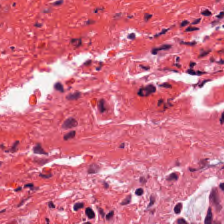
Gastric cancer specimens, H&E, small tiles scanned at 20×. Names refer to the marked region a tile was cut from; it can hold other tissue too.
Tissue class: debris.
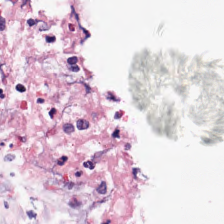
Tissue class: debris.
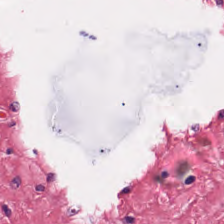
Tissue class: mucin.
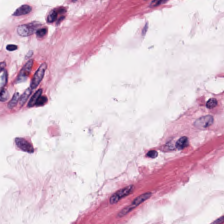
Tissue class: mucin.
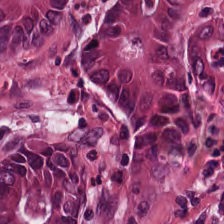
Tissue class: tumor epithelium.
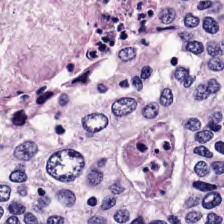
Tissue class: tumor epithelium.
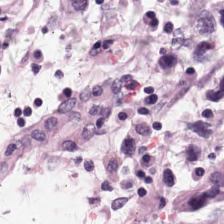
Tissue class: stroma.
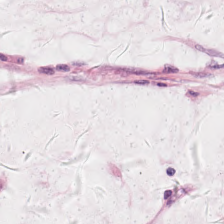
Tissue class: mucin.